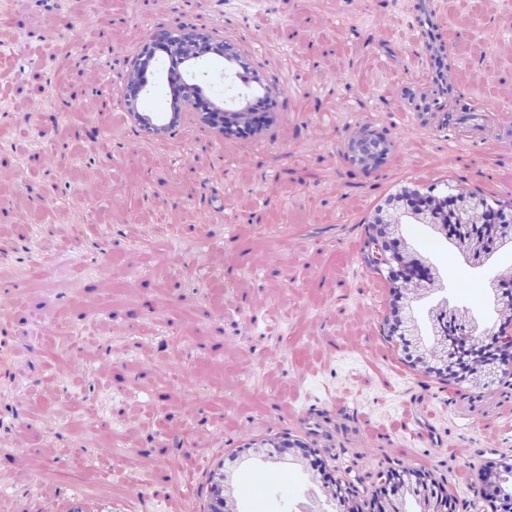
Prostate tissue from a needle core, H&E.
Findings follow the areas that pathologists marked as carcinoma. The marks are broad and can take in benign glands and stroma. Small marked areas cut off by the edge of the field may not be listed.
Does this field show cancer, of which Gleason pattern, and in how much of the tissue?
Benign prostatic tissue; no carcinoma.